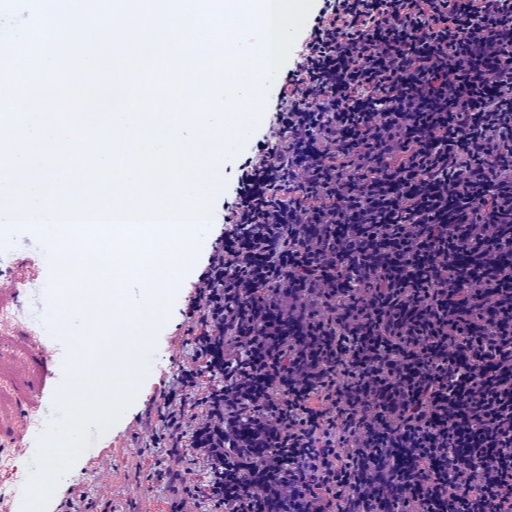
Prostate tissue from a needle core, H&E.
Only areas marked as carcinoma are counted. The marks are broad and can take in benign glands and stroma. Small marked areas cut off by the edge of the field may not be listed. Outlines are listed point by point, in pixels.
Adenocarcinoma of the prostate, Gleason pattern 5 in about 80% of the tissue.
Pattern 5:
(511, 0) (413, 1) (328, 72) (146, 511) (511, 511)